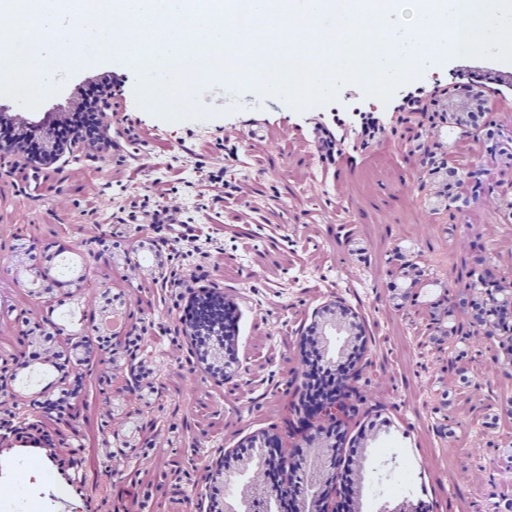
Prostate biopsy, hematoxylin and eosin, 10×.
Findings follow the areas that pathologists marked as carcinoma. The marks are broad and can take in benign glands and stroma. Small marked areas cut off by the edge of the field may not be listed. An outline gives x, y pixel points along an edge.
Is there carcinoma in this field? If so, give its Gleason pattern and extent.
Yes: prostatic adenocarcinoma, Gleason pattern 4.
Pattern 4 in about 10% of the tissue.
No cribriform glands.
Pattern 4:
(511, 237) (483, 248) (426, 325) (413, 385) (416, 403) (442, 443) (460, 451) (478, 449) (504, 469) (511, 469)